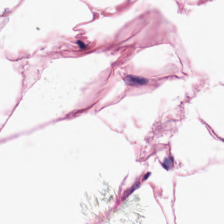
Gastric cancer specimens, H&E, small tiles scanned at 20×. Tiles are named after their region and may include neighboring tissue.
Region of adipose tissue.
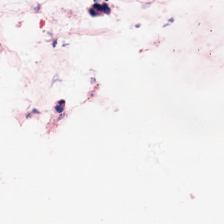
Region of mucus.
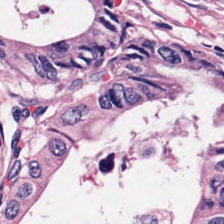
Region of tumor epithelium.
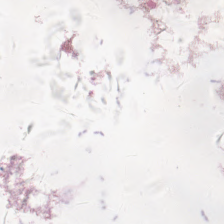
Region of mucus.
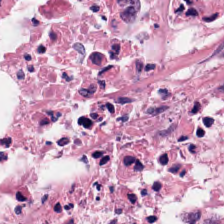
Region of debris.
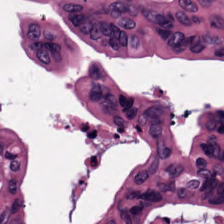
Region of tumor epithelium.